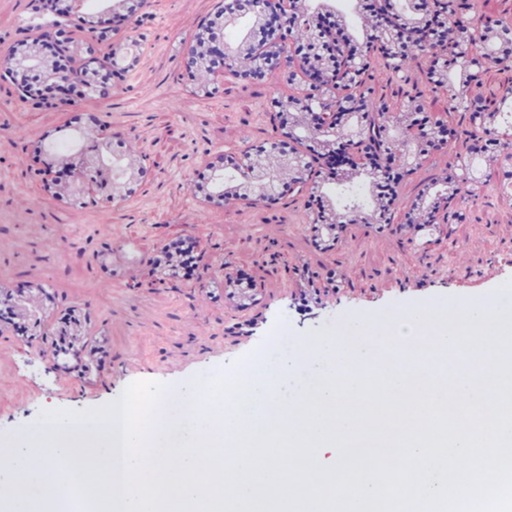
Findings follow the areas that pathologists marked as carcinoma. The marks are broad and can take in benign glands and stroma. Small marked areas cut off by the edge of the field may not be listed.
Prostate biopsy, hematoxylin and eosin, 10×.
Adenocarcinoma, Gleason pattern 4 in about 70% of the tissue.